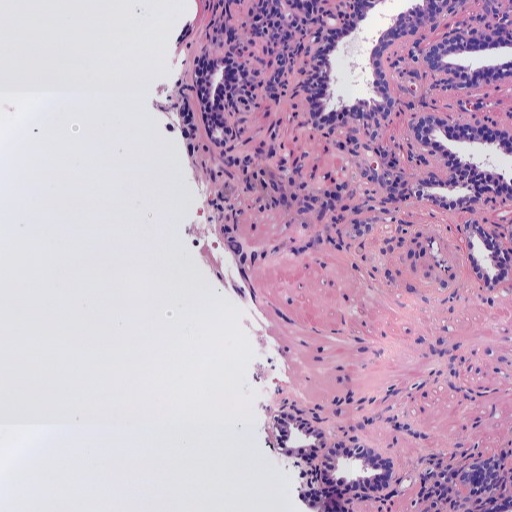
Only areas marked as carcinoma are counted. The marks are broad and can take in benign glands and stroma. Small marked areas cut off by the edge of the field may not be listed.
Prostate tissue from a needle core, H&E.
No carcinoma. Benign prostate.